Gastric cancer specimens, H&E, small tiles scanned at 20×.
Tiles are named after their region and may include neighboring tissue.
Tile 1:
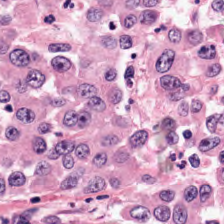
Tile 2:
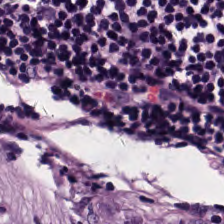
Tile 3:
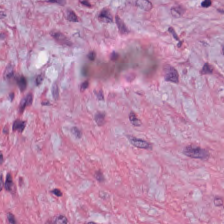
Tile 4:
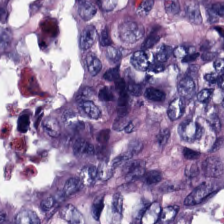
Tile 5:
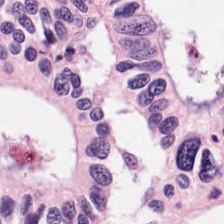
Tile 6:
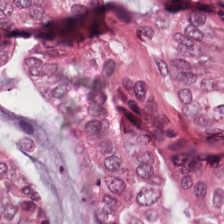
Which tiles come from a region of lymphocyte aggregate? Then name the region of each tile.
Tile 2.
Tile 1: tumor epithelium.
Tile 2: lymphocyte aggregate.
Tile 3: stroma.
Tile 4: tumor epithelium.
Tile 5: tumor epithelium.
Tile 6: tumor epithelium.